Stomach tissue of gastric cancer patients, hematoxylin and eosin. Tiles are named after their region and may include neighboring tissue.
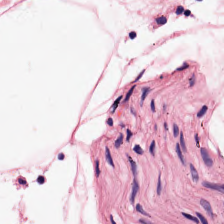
Tissue class: adipose tissue.
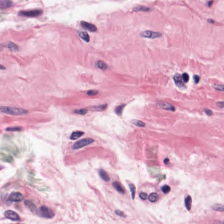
Tissue class: muscle.
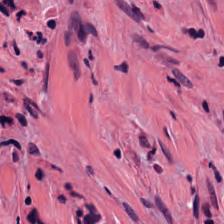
Tissue class: stroma.
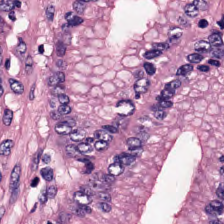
Tissue class: normal mucosa.